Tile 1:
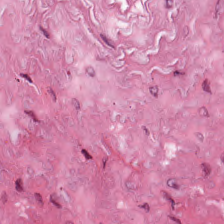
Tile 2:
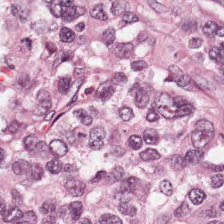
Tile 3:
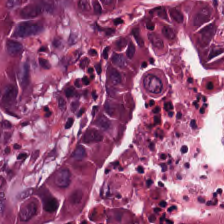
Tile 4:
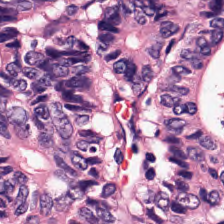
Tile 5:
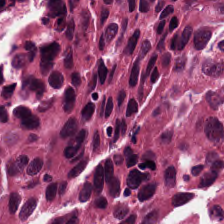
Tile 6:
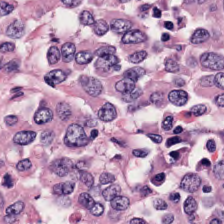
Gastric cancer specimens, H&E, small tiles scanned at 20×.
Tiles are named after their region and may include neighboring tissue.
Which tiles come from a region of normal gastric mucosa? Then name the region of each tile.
None of them.
Tile 1: stroma.
Tile 2: tumor epithelium.
Tile 3: tumor epithelium.
Tile 4: tumor epithelium.
Tile 5: tumor epithelium.
Tile 6: tumor epithelium.